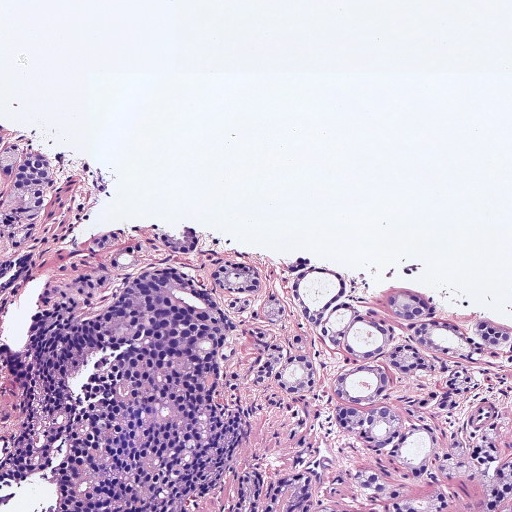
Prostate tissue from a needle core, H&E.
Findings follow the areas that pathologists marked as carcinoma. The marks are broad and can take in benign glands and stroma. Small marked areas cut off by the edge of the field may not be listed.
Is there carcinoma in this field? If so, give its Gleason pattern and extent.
Yes: adenocarcinoma of the prostate, Gleason patterns 4 and 3.
Pattern 4 in about 30% and pattern 3 in about 20% of the tissue.
There is a cribriform component.